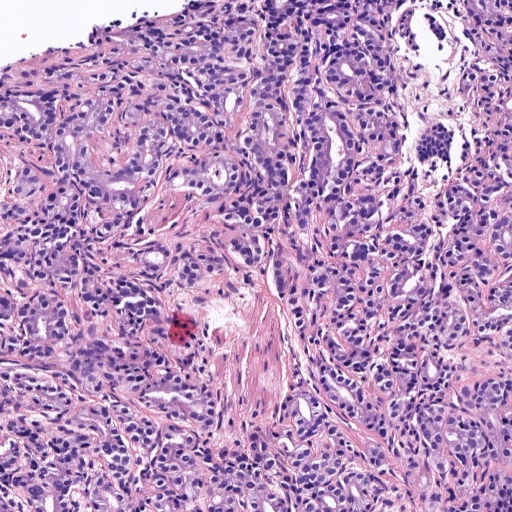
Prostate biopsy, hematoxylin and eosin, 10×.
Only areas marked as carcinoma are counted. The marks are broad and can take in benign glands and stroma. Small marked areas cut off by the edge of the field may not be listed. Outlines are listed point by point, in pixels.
Adenocarcinoma, Gleason pattern 4 in about 85% of the tissue.
No cribriform glands.
Pattern 4:
(0, 81) (0, 143) (66, 177) (24, 168) (0, 203) (0, 511) (511, 511) (511, 0) (459, 1) (478, 144) (425, 213) (391, 0) (221, 1); excluding (86, 190) (107, 206) (127, 204) (152, 184) (175, 185) (193, 193) (203, 220) (225, 232) (225, 265) (259, 288) (271, 304) (295, 372) (273, 420) (247, 438) (251, 500) (236, 444) (225, 424) (222, 388) (181, 357) (161, 349) (145, 349) (141, 343) (157, 321) (159, 302) (152, 291) (171, 275) (171, 251) (161, 244) (128, 244) (95, 237) (87, 222) (91, 207)